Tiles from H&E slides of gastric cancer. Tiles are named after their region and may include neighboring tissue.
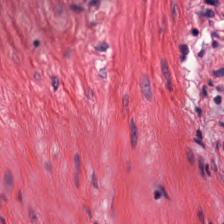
Tissue class: muscle.
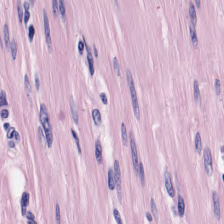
Tissue class: muscle.